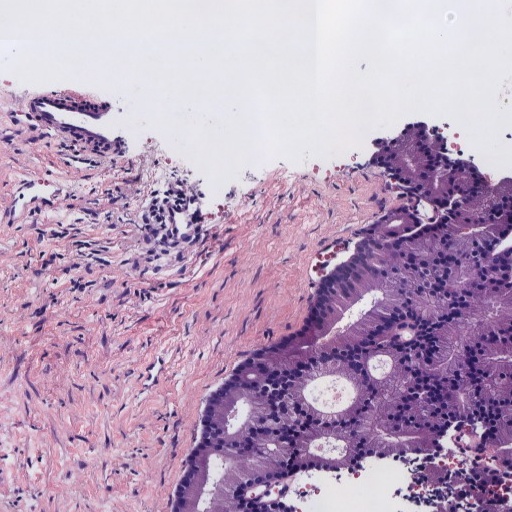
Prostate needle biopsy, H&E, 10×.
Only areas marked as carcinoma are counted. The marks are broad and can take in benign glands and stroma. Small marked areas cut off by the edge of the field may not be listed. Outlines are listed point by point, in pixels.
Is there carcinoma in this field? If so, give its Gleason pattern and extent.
Yes: adenocarcinoma of the prostate, Gleason pattern 4.
Pattern 4 in about 40% of the tissue.
There is a cribriform component.
Pattern 4:
511,188 468,180 423,130 388,138 394,203 222,389 182,511 292,511 303,484 409,464 405,511 511,511 511,240 493,253